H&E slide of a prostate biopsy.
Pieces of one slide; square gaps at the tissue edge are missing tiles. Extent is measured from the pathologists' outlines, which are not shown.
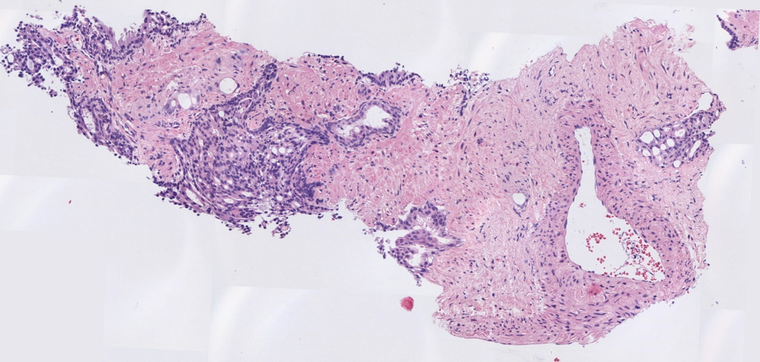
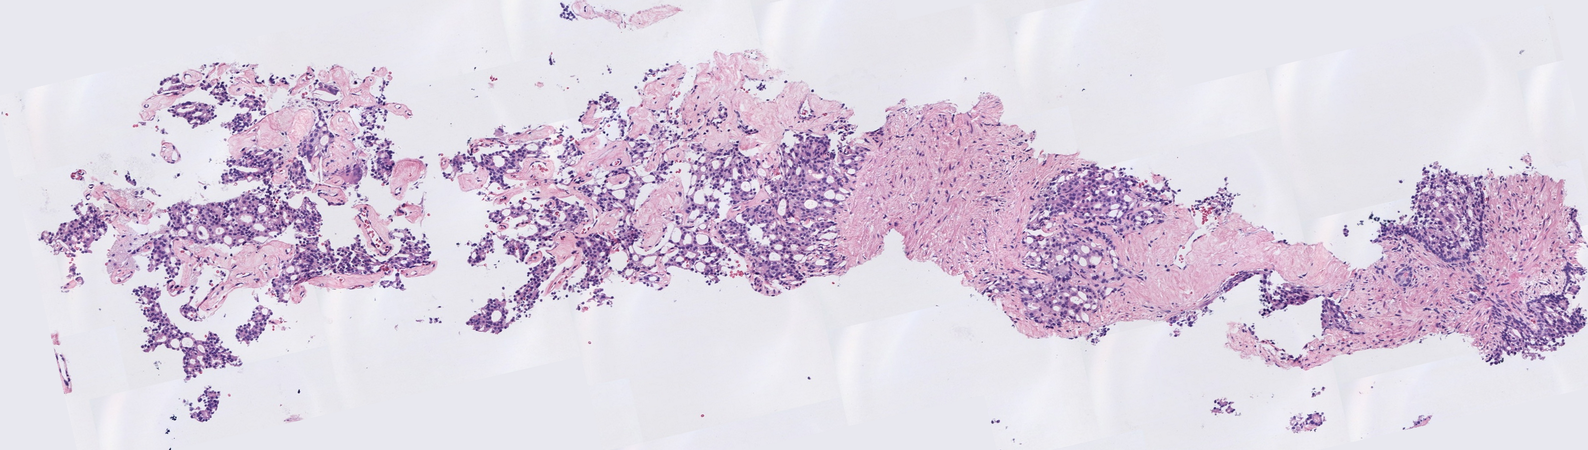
Prostatic adenocarcinoma. The tumor in these pieces is Gleason pattern 4 and involves about 45% of the tissue.
The biopsy was reported as Gleason score 4+5=9, grade group 5.
Cribriform pattern 4 is present.